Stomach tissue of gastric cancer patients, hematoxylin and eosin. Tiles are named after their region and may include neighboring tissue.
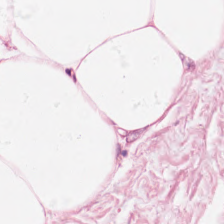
Adipose tissue.